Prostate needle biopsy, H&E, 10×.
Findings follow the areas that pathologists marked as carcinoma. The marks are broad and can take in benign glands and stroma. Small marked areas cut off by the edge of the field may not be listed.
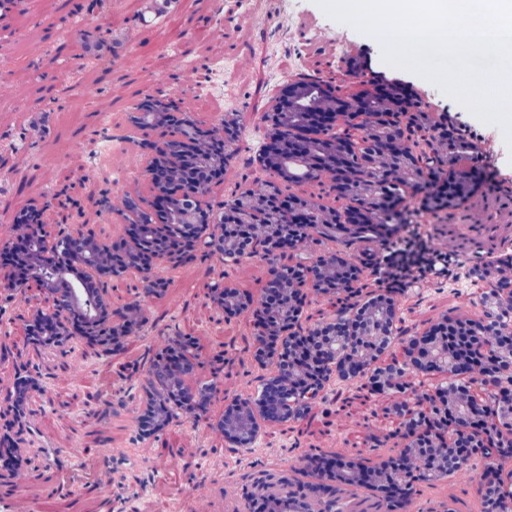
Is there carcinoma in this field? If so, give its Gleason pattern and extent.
Yes: adenocarcinoma of the prostate, Gleason pattern 4.
Pattern 4 in about 90% of the tissue.
Cribriform pattern: absent.